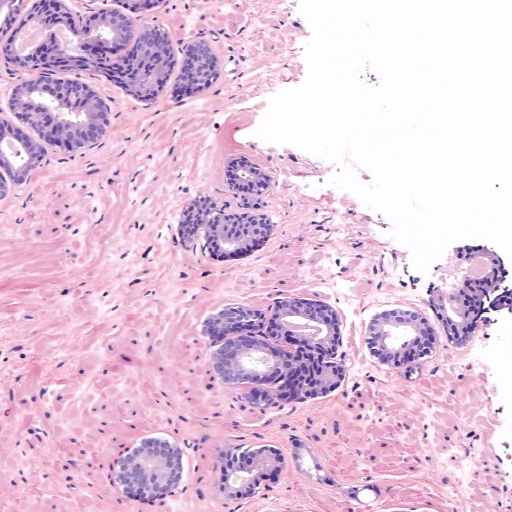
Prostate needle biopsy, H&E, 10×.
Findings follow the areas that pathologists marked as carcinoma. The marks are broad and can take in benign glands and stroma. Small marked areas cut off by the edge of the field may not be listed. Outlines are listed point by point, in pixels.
Prostatic adenocarcinoma, Gleason pattern 3 in about 10% and pattern 4 in under 5% of the tissue.
Pattern 3:
0,0 0,109 56,154 87,156 110,138 112,107 88,88 92,81 130,102 162,92 176,60 175,30 128,13 159,10 165,0
Pattern 4:
0,113 0,165 9,181 22,187 47,161 48,150